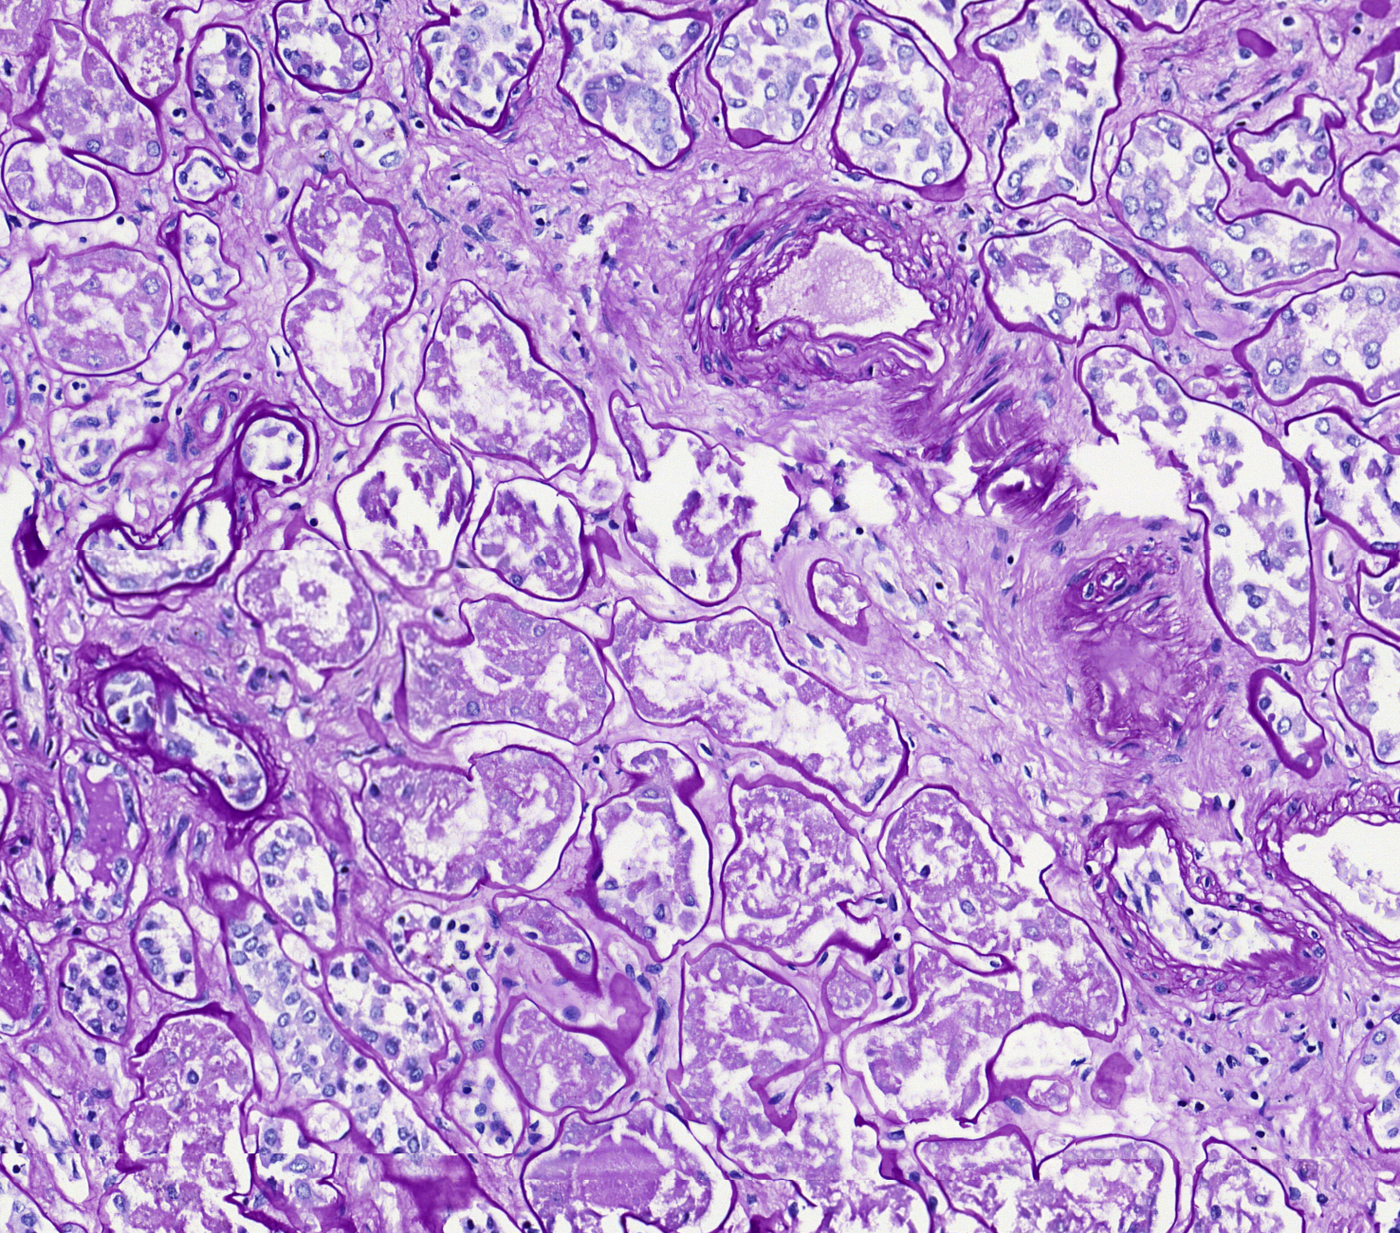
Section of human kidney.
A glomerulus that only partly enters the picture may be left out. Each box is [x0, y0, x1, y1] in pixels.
No glomeruli in this field.